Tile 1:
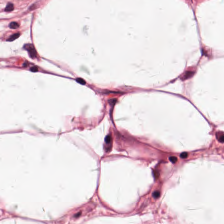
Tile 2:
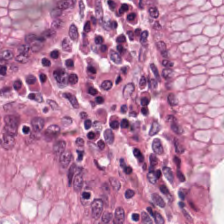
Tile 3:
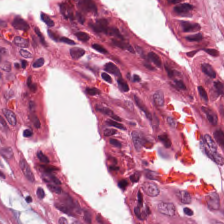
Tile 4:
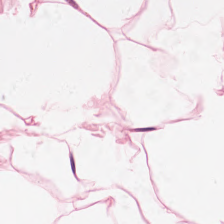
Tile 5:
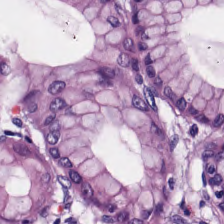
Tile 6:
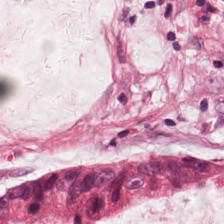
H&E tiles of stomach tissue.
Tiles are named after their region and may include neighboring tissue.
Tile 1: adipose tissue.
Tile 2: normal mucosa.
Tile 3: tumor epithelium.
Tile 4: adipose tissue.
Tile 5: normal mucosa.
Tile 6: mucus.